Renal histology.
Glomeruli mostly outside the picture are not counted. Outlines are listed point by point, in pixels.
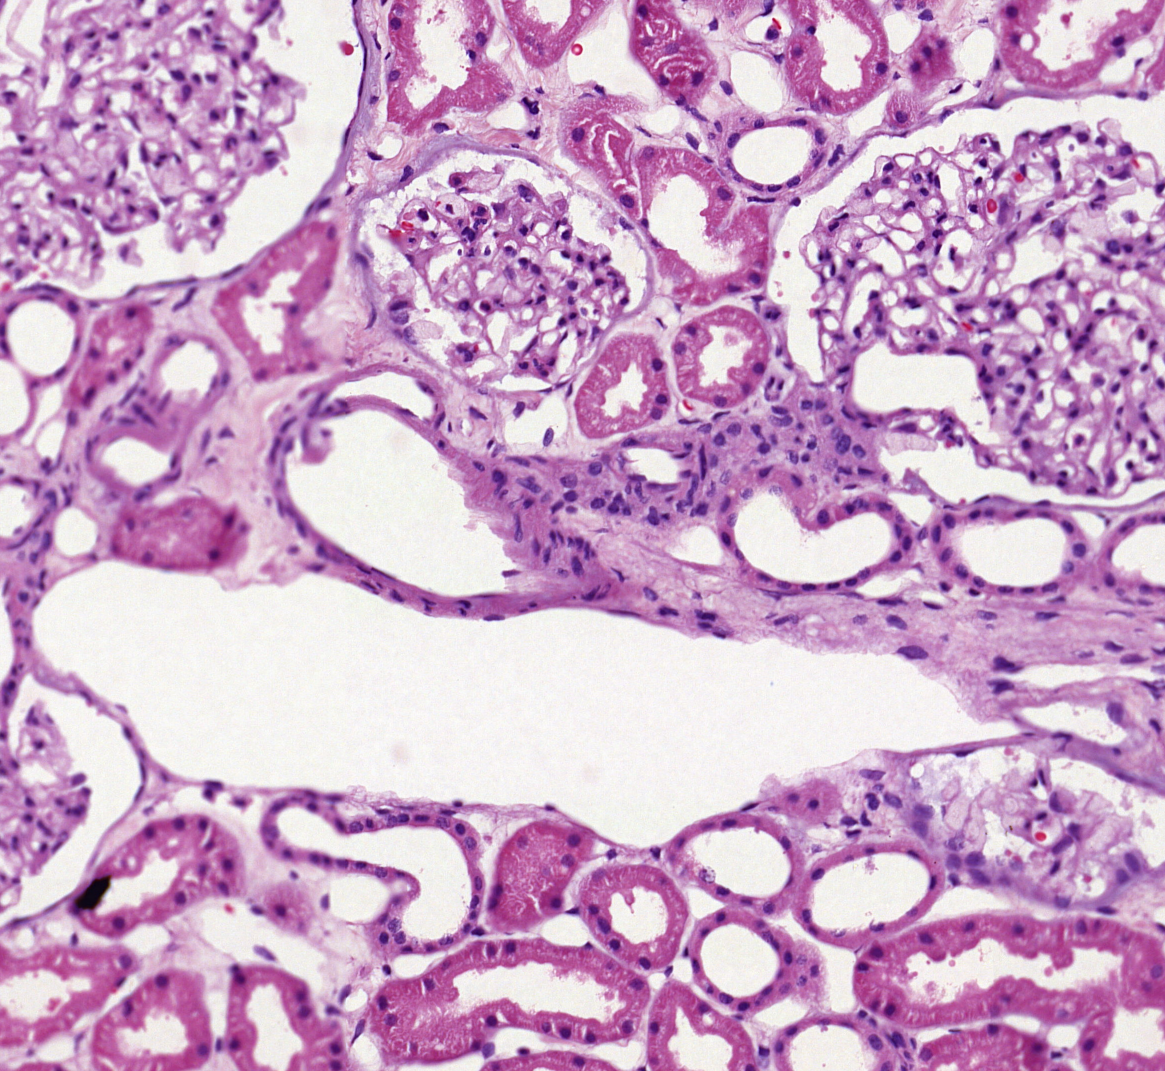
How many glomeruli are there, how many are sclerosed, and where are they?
4 glomeruli, none sclerotic.
Non-sclerosed:
- 0,261 46,302 166,311 272,258 338,157 386,0 0,0 (cut by the edge)
- 0,562 3,953 160,824 158,723 75,665 31,576 (cut by the edge)
- 346,249 401,387 540,422 661,344 647,200 571,153 428,132
- 1164,80 992,81 849,121 760,235 788,379 903,480 1040,527 1164,502 (cut by the edge)